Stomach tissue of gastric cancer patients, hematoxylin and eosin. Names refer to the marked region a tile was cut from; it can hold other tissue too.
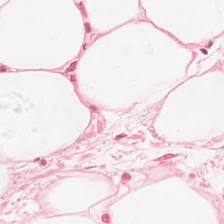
Adipose tissue.
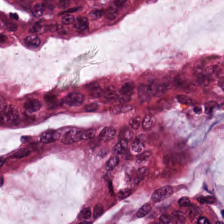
Tumor epithelium.
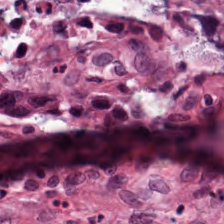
Tumor epithelium.
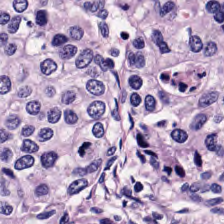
Tumor epithelium.